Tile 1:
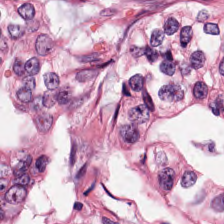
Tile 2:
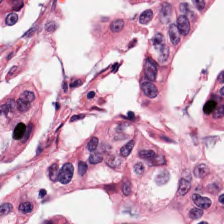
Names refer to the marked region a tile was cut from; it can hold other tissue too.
Tiles from H&E slides of gastric cancer.
Tile 1: tumor epithelium.
Tile 2: tumor epithelium.